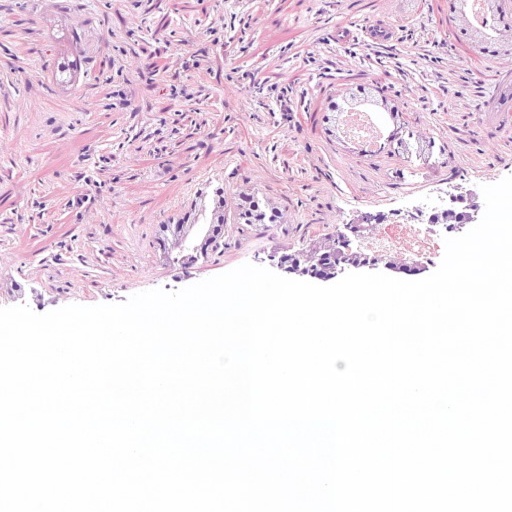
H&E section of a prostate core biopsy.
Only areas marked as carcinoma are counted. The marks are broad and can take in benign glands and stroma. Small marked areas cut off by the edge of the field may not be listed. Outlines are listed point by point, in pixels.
Diagnosis: adenocarcinoma of the prostate
Gleason pattern 3: nearly all of the tissue
Pattern 3:
0,0 0,205 90,225 138,275 249,254 331,281 437,239 511,168 511,0